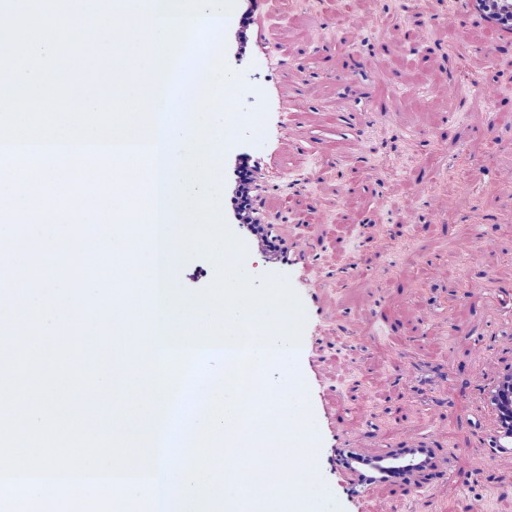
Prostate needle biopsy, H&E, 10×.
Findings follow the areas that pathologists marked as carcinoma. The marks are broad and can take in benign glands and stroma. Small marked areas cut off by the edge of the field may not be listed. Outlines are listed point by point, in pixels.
Benign prostatic tissue; no carcinoma.